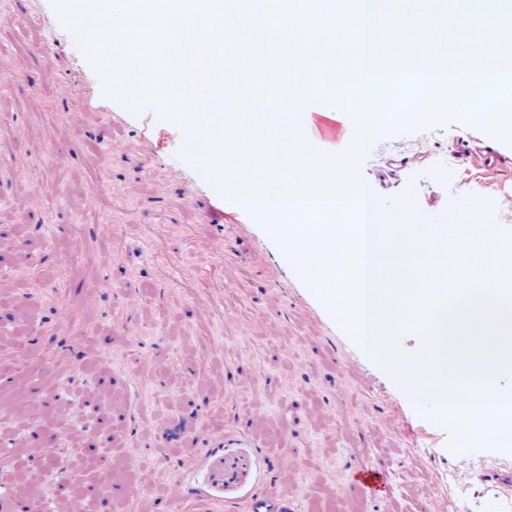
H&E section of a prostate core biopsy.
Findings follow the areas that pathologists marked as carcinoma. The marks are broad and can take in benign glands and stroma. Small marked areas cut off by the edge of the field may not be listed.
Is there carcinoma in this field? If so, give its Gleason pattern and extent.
No carcinoma. Benign prostate.